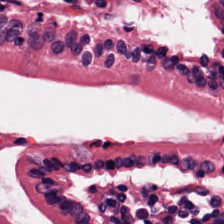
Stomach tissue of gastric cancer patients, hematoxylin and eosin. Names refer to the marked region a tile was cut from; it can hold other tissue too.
Normal gastric mucosa.